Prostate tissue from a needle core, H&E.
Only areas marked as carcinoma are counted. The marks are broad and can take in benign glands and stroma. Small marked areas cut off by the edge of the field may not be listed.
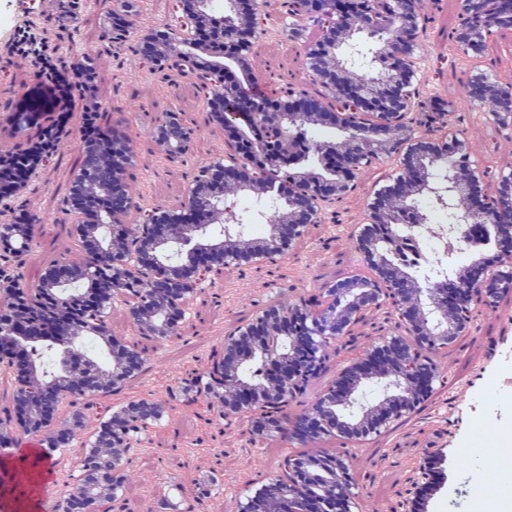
Adenocarcinoma, Gleason pattern 4 in under 5% of the tissue.